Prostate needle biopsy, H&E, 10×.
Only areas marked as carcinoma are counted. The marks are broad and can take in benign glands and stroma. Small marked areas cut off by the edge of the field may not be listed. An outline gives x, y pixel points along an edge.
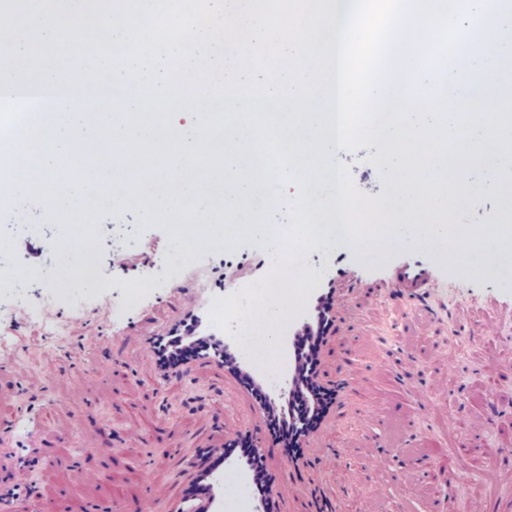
Benign prostatic tissue; no carcinoma.